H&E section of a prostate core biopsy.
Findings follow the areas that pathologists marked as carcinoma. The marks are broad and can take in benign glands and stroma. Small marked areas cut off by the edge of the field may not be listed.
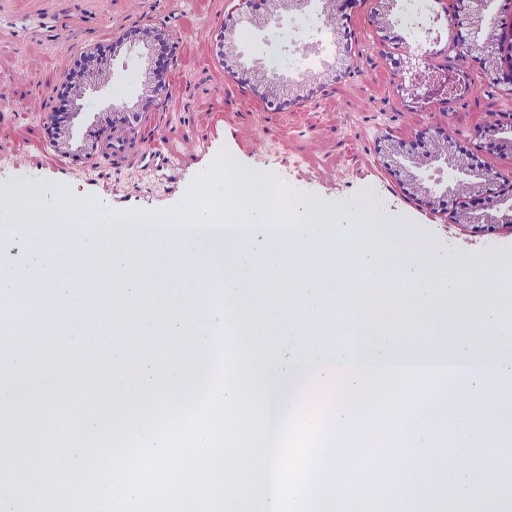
Prostatic adenocarcinoma, Gleason pattern 3 in about 45% of the tissue.